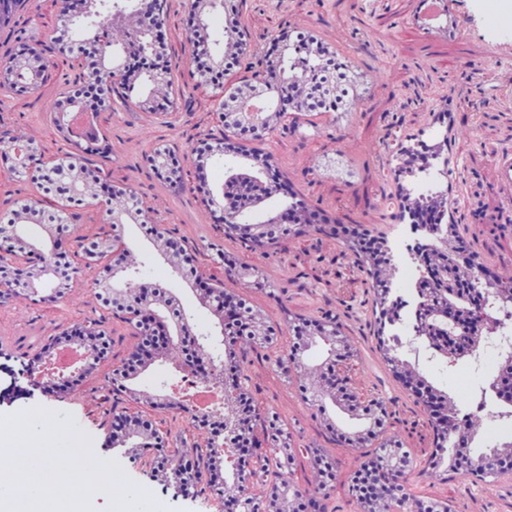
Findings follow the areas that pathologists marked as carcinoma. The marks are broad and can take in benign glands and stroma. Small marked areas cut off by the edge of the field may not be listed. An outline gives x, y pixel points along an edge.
H&E section of a prostate core biopsy.
Diagnosis: adenocarcinoma of the prostate
Gleason pattern 3: about 35% of the tissue
Gleason pattern 4: about 35% of the tissue
Pattern 3:
(0, 0) (0, 304) (61, 301) (82, 272) (92, 273) (91, 315) (36, 353) (31, 387) (47, 396) (72, 391) (102, 368) (118, 330) (138, 335) (144, 344) (103, 373) (123, 413) (100, 443) (133, 461) (163, 447) (162, 430) (141, 410) (167, 407) (195, 425) (182, 430) (160, 473) (167, 490) (187, 502) (198, 496) (199, 456) (212, 500) (225, 511) (259, 511) (265, 498) (244, 490) (262, 455) (244, 367) (252, 348) (276, 337) (251, 300) (265, 288) (260, 270) (193, 231) (155, 228) (157, 205) (187, 194) (168, 138) (131, 179) (110, 177) (117, 154) (107, 151) (102, 127) (108, 103) (152, 125) (181, 109) (168, 35) (173, 0)
(189, 88) (204, 97) (228, 92) (253, 58) (250, 42) (255, 50) (293, 0) (249, 0) (250, 31) (245, 0) (185, 0) (183, 75)
Pattern 4:
(304, 31) (276, 70) (224, 100) (216, 136) (191, 167) (196, 200) (235, 237) (281, 246) (320, 236) (350, 255) (366, 283) (368, 311) (356, 326) (294, 319) (289, 343) (297, 348) (276, 364) (273, 378) (325, 444) (369, 454) (344, 470) (319, 445) (294, 448) (286, 415) (267, 409) (265, 466) (276, 492) (267, 511) (333, 511) (344, 494) (361, 511) (511, 511) (511, 438) (477, 448) (486, 424) (511, 421) (511, 275) (485, 265) (463, 228) (455, 189) (459, 111) (441, 106) (407, 133) (392, 168) (388, 226) (362, 231) (331, 207) (338, 192) (366, 179) (350, 150) (324, 152) (298, 181) (280, 179) (281, 155) (312, 149) (324, 121) (342, 122) (362, 102) (349, 51) (327, 33)